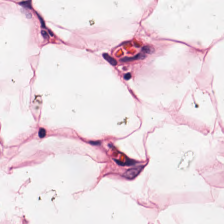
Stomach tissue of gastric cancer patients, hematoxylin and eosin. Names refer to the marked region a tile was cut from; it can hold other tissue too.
Region of adipose tissue.
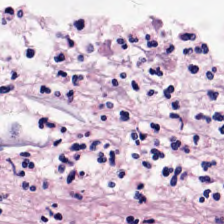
Region of debris.
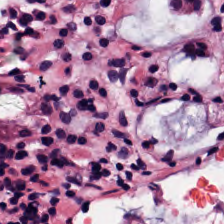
Region of normal mucosa.
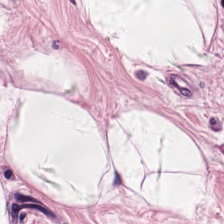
Region of adipose tissue.
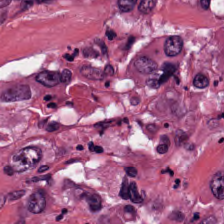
Region of tumor epithelium.
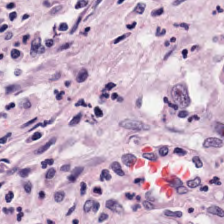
Region of stroma.
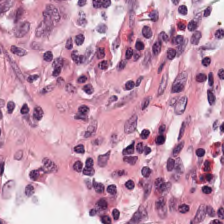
Region of stroma.
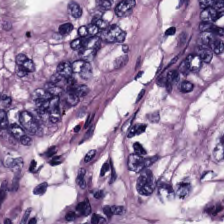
Region of tumor epithelium.